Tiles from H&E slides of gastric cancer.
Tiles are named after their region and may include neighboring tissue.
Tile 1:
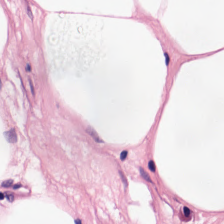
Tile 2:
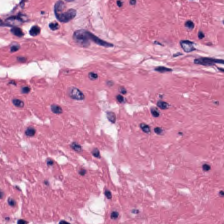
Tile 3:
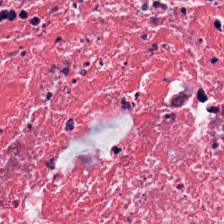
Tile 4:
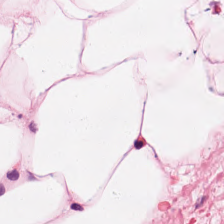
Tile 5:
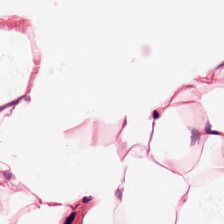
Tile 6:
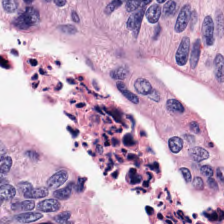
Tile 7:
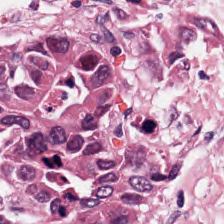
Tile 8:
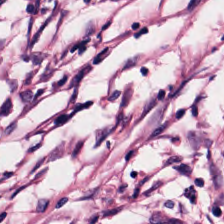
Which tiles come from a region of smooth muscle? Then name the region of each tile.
Tile 2.
Tile 1: adipose tissue.
Tile 2: smooth muscle.
Tile 3: debris.
Tile 4: adipose tissue.
Tile 5: adipose tissue.
Tile 6: tumor epithelium.
Tile 7: tumor epithelium.
Tile 8: stroma.